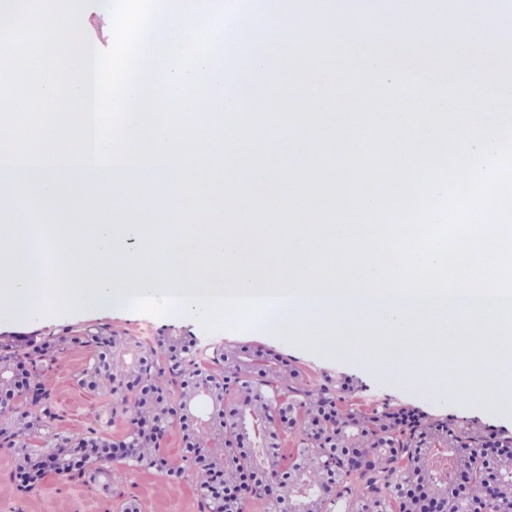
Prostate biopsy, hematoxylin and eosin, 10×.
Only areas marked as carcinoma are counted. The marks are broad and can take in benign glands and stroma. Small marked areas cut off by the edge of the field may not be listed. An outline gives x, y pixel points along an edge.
Adenocarcinoma, Gleason pattern 4 in about 85% of the tissue.
Pattern 4:
(0, 334) (0, 411) (44, 404) (50, 382) (86, 347) (75, 385) (96, 399) (90, 425) (73, 434) (61, 413) (2, 422) (16, 495) (46, 478) (113, 493) (119, 468) (181, 477) (186, 490) (196, 488) (194, 511) (511, 511) (510, 436) (394, 413) (345, 376) (274, 352) (201, 345) (179, 329) (70, 324)